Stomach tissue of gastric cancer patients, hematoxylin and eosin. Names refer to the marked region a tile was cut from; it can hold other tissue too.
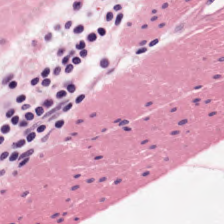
Tissue type: muscle.
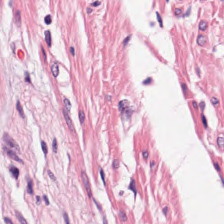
Tissue type: muscle.
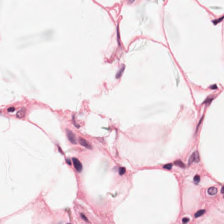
Tissue type: adipose tissue.
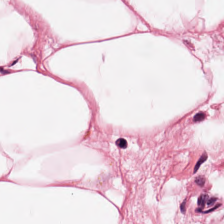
Tissue type: adipose tissue.
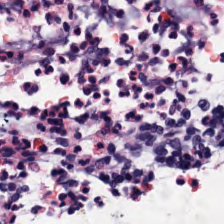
Tissue type: lymphocyte aggregate.
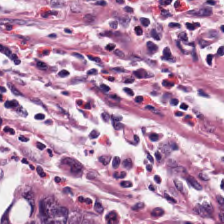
Tissue type: stroma.